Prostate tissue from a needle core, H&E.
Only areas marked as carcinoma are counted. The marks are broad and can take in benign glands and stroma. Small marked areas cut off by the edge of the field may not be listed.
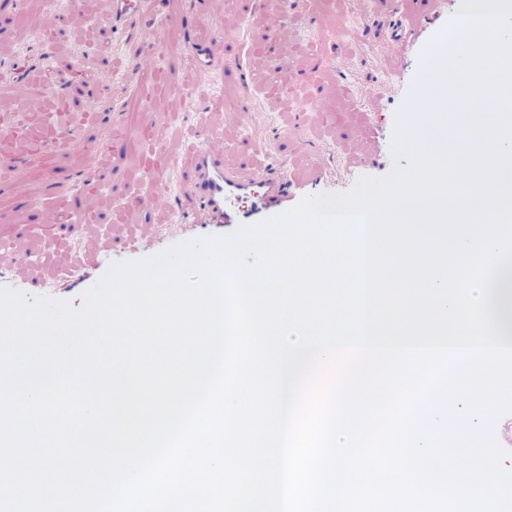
Benign prostatic tissue; no carcinoma.